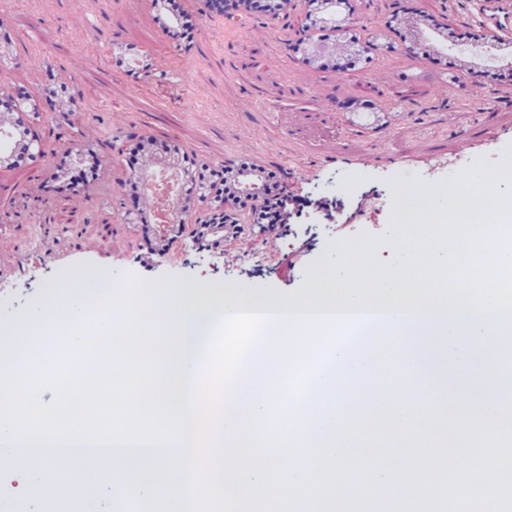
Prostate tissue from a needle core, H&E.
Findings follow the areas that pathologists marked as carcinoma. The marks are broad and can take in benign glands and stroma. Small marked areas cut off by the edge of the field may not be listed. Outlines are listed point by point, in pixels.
Diagnosis: adenocarcinoma of the prostate
Gleason pattern 4: about 45% of the tissue
No cribriform glands.
Pattern 4:
0,92 0,139 8,140 8,151 0,153 0,175 45,173 48,164 51,177 43,195 50,204 56,204 98,182 99,156 108,149 118,152 128,170 125,228 150,262 185,242 198,251 199,259 229,251 243,239 243,222 239,219 246,211 254,224 254,242 278,235 281,216 294,195 290,173 276,164 236,157 203,161 173,130 146,126 127,128 100,144 76,142 48,164 43,154 43,120 57,121 72,137 79,135 83,126 76,86 45,57 36,95 21,80 9,82
106,35 105,40 109,42 109,60 129,87 138,87 149,93 184,95 184,81 181,75 146,56 141,56 138,49 119,35
150,0 152,19 160,30 171,32 186,52 200,54 201,35 186,9 190,2 206,3 221,17 259,30 304,34 307,80 367,80 380,68 380,59 390,56 382,80 345,107 341,123 358,142 376,142 396,131 398,120 388,98 409,66 437,74 511,79 511,0